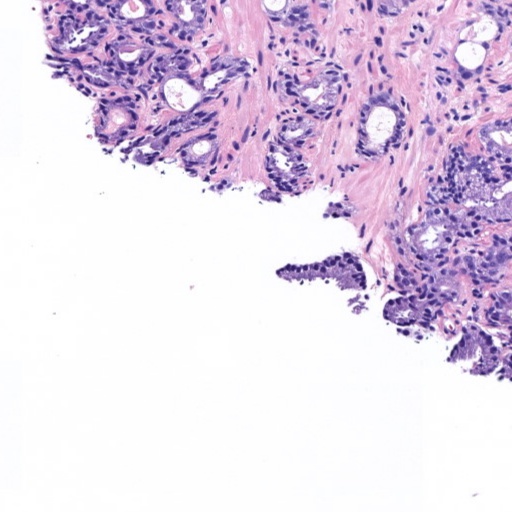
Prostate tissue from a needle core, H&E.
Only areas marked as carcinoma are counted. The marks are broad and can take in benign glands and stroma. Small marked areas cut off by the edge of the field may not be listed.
Prostatic adenocarcinoma, Gleason pattern 3 in nearly all of the tissue.